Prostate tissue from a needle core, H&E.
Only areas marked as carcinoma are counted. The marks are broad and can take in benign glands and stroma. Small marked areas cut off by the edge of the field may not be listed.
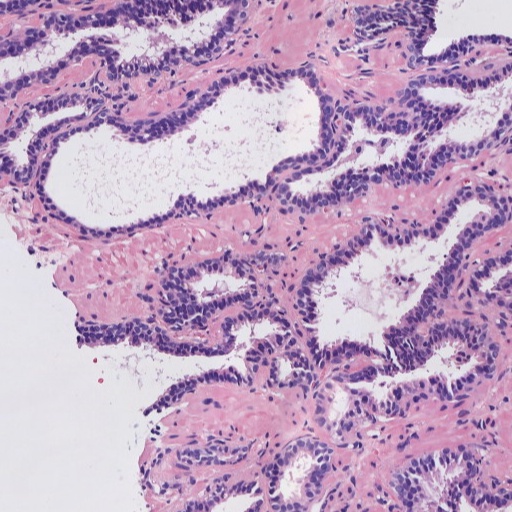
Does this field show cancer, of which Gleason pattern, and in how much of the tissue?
Benign prostatic tissue; no carcinoma.